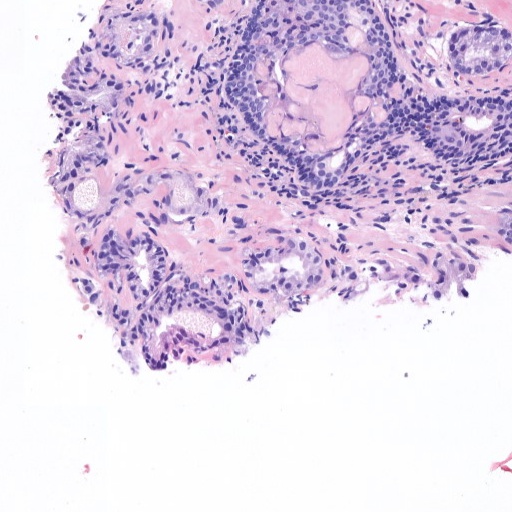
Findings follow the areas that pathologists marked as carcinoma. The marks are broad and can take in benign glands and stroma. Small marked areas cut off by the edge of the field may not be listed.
Prostate needle biopsy, H&E, 10×.
Adenocarcinoma of the prostate, Gleason pattern 3 in under 5% of the tissue.